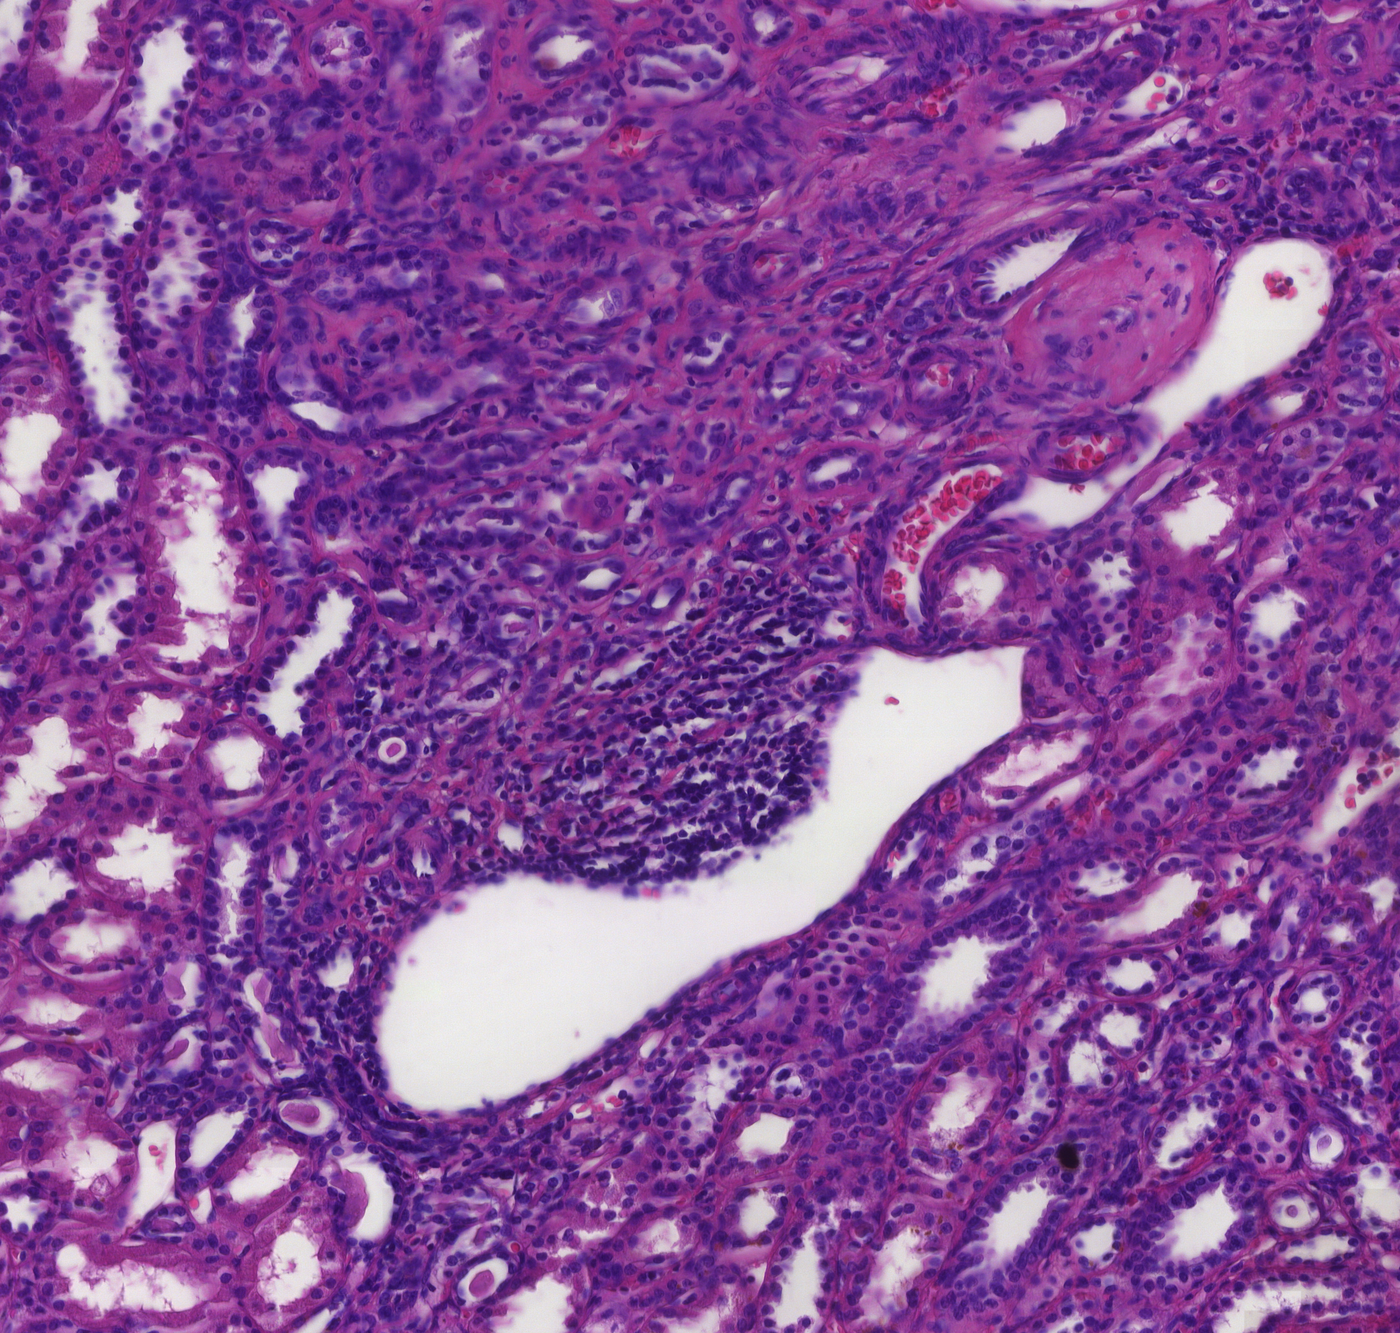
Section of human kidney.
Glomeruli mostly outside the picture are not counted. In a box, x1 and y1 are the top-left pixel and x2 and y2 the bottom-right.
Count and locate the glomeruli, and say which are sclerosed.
This field holds no glomerulus.